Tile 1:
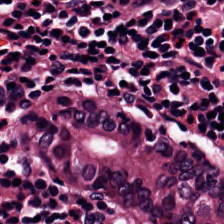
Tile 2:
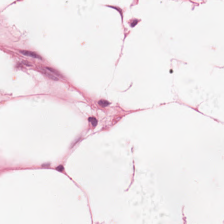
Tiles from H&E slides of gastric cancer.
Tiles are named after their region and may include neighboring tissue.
Tile 1: lymphocyte aggregate.
Tile 2: adipose tissue.